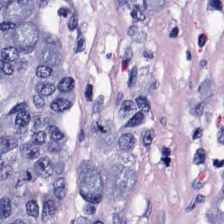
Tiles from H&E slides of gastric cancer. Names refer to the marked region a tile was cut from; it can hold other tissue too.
Tumor epithelium.